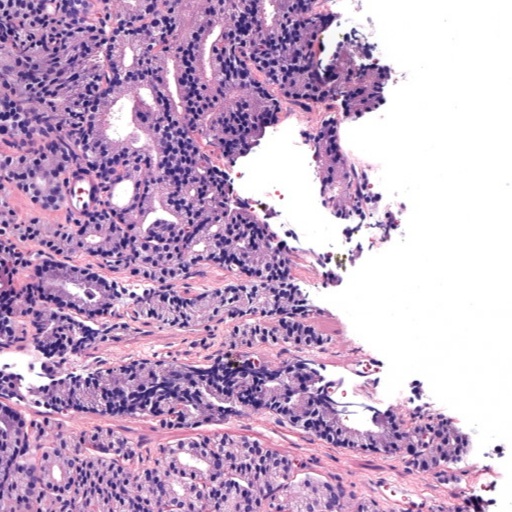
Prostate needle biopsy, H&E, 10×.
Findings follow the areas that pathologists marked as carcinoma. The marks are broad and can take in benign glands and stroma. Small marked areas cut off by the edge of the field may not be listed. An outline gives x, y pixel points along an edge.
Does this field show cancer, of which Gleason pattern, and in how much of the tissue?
Yes: prostatic adenocarcinoma, Gleason pattern 4.
Pattern 4 in about 75% of the tissue.
Pattern 4:
0,0 0,247 16,284 39,296 33,357 74,364 121,318 231,326 202,369 135,361 32,389 52,413 133,414 182,433 167,440 100,422 73,431 0,401 0,511 409,511 351,499 272,437 226,425 224,402 253,405 332,445 400,454 409,475 467,447 445,415 404,403 378,432 343,431 331,402 304,390 320,378 306,362 331,337 283,316 319,305 233,203 233,161 281,111 320,100 326,0